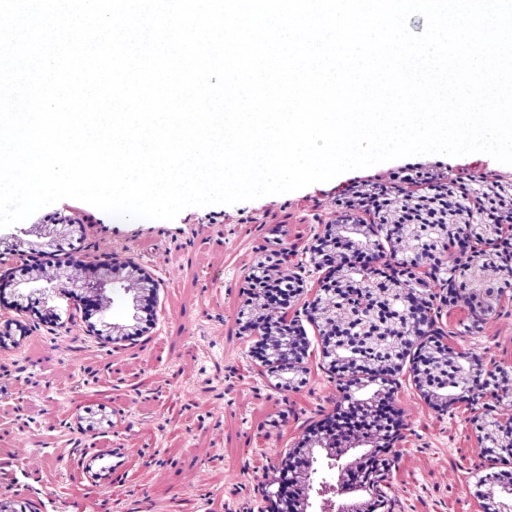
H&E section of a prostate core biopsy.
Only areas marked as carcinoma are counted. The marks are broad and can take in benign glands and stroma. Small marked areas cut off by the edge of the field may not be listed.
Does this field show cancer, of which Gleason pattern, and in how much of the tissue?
Yes: adenocarcinoma of the prostate, Gleason pattern 4.
Pattern 4 in about 35% of the tissue.
No cribriform glands.